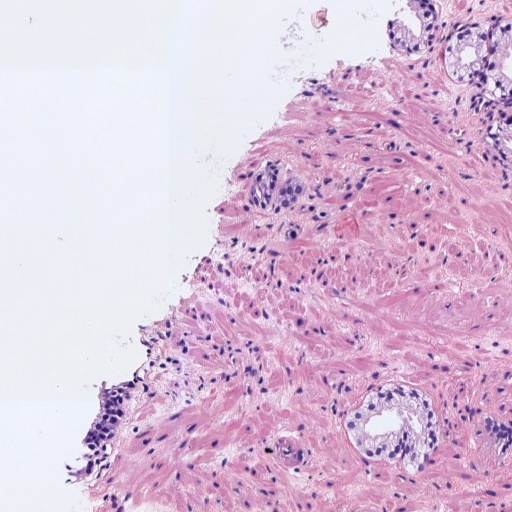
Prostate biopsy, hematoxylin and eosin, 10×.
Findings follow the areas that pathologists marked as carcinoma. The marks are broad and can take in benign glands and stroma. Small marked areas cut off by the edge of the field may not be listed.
Benign prostatic tissue; no carcinoma.